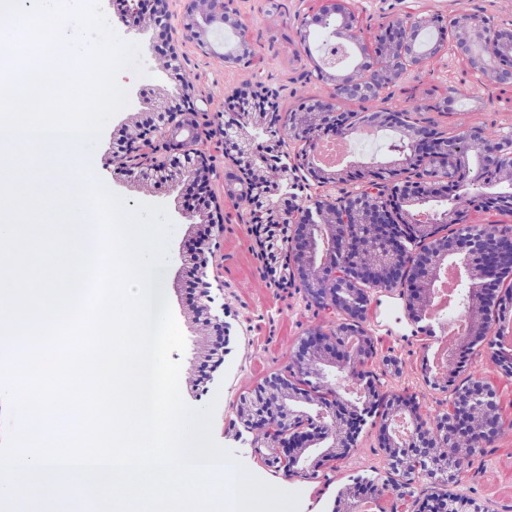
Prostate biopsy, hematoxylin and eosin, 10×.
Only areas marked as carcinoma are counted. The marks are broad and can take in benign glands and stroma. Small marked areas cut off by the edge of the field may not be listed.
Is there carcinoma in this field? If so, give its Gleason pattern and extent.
Yes: adenocarcinoma of the prostate, Gleason pattern 3.
Pattern 3 in about 70% of the tissue.